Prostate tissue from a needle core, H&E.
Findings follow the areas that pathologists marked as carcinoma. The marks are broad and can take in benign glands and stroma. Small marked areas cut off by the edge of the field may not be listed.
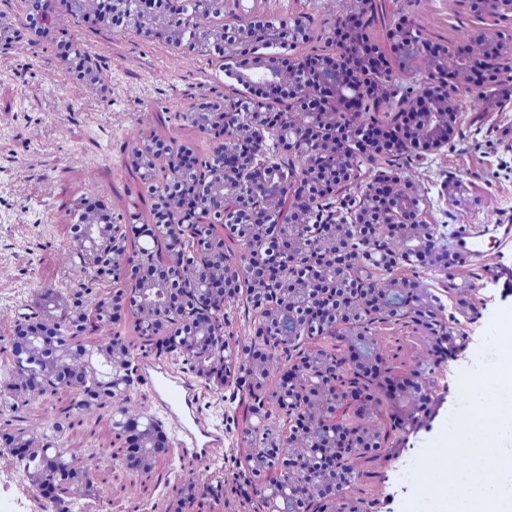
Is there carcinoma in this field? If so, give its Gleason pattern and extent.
Yes: adenocarcinoma, Gleason pattern 4.
Pattern 4 in nearly all of the tissue.
No cribriform glands.